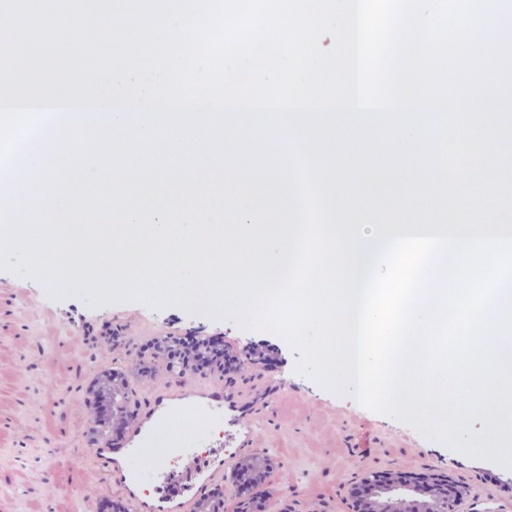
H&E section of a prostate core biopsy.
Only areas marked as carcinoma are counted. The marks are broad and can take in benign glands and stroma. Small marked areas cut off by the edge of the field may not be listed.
Diagnosis: prostatic adenocarcinoma
Gleason pattern 3: about 20% of the tissue